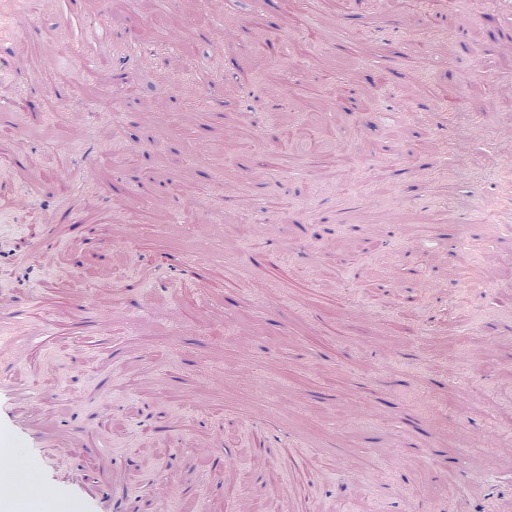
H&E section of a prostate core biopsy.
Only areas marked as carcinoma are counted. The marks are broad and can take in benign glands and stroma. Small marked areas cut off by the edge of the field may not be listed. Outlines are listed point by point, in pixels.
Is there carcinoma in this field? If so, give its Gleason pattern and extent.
No carcinoma. Benign prostate.